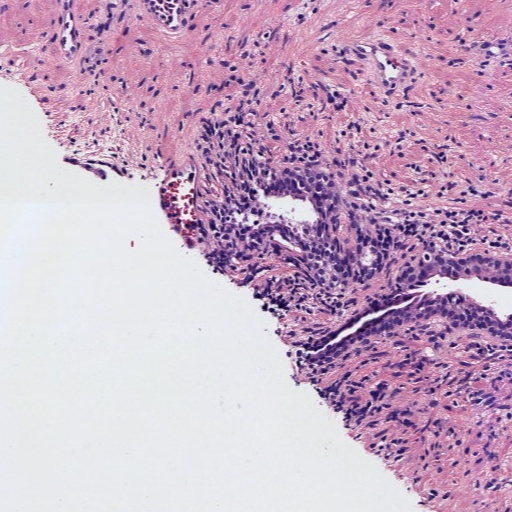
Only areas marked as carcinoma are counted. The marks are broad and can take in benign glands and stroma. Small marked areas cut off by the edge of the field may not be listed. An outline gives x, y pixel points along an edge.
Prostate biopsy, hematoxylin and eosin, 10×.
No carcinoma. Benign prostate.